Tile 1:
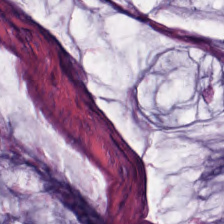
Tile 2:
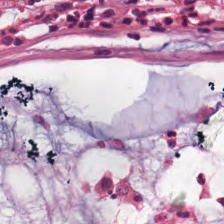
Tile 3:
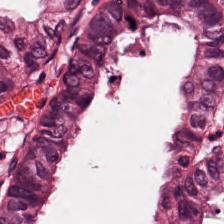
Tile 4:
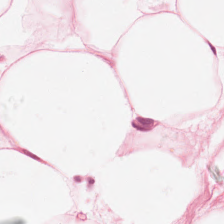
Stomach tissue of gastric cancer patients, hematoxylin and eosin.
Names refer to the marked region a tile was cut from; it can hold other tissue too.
Tile 1: mucus.
Tile 2: mucus.
Tile 3: tumor epithelium.
Tile 4: adipose tissue.